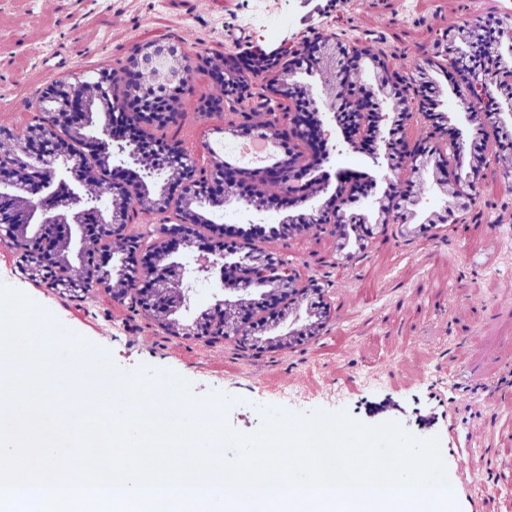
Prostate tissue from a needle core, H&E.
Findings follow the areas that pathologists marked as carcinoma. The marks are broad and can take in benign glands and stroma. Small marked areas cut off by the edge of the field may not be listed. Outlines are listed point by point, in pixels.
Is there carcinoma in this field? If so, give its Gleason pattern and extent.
No carcinoma. Benign prostate.